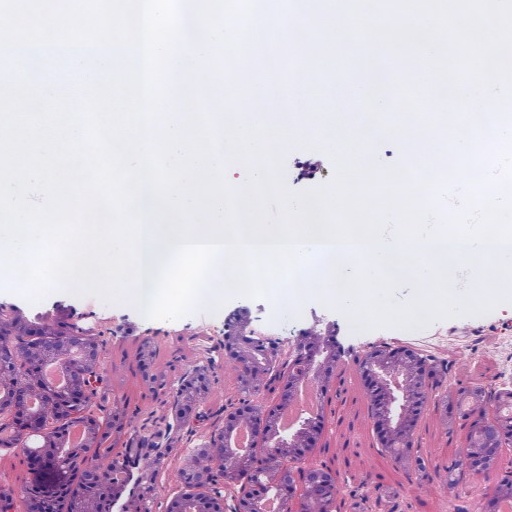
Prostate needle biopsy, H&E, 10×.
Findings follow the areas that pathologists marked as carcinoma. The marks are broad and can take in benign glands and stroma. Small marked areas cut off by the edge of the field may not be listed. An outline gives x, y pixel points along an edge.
Adenocarcinoma of the prostate, Gleason pattern 3 in about 90% of the tissue.
Pattern 3:
0,313 0,511 511,511 511,330 247,367